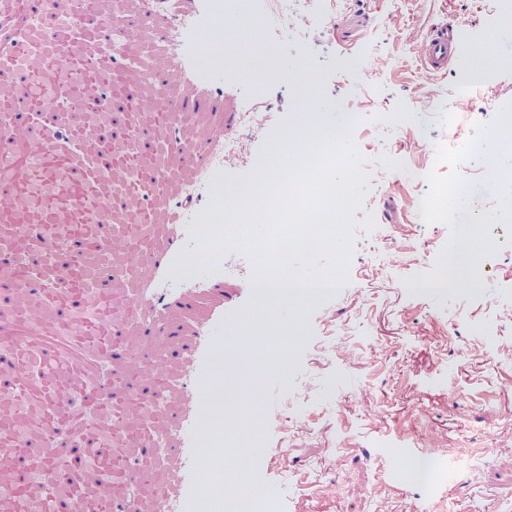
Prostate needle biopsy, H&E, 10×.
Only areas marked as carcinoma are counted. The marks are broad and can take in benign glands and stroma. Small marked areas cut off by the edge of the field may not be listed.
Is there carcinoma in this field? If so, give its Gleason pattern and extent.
Benign prostatic tissue; no carcinoma.